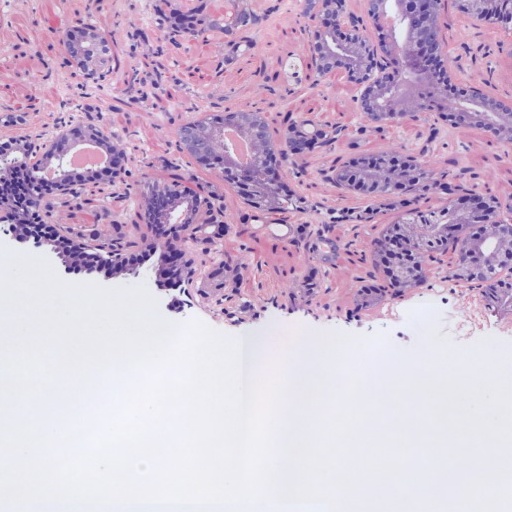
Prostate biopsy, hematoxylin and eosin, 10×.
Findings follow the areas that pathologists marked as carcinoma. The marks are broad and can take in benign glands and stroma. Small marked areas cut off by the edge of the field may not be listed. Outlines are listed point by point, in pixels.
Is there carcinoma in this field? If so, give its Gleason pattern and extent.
Yes: adenocarcinoma of the prostate, Gleason pattern 3.
Pattern 3 in about 65% of the tissue.
Pattern 3:
0,134 0,219 8,222 57,193 143,167 117,127 128,111 161,110 196,85 179,59 190,39 223,31 211,79 224,88 257,74 270,24 305,10 330,80 356,85 351,107 319,126 245,103 187,120 181,139 196,166 148,198 140,231 170,246 212,231 211,250 234,233 232,198 267,212 235,253 211,263 193,295 201,308 247,298 263,280 269,251 311,242 291,297 297,309 314,309 338,294 350,238 365,227 384,269 354,308 353,324 448,279 462,262 486,286 486,314 511,315 511,0 234,0 219,16 210,0 186,0 178,14 152,13 148,41 124,60 112,55 94,18 73,13 54,27 51,43 78,117 34,153